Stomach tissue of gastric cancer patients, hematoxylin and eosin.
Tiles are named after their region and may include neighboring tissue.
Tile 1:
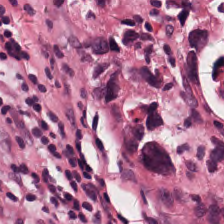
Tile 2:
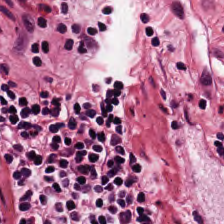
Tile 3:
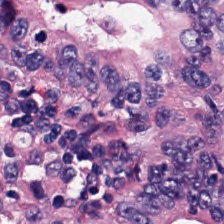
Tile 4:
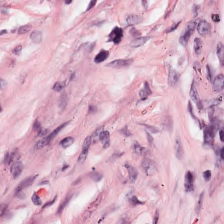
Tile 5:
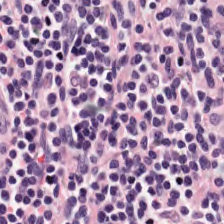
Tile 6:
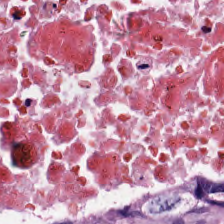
Tile 1: tumor epithelium.
Tile 2: lymphocyte aggregate.
Tile 3: tumor epithelium.
Tile 4: stroma.
Tile 5: lymphocyte aggregate.
Tile 6: debris.